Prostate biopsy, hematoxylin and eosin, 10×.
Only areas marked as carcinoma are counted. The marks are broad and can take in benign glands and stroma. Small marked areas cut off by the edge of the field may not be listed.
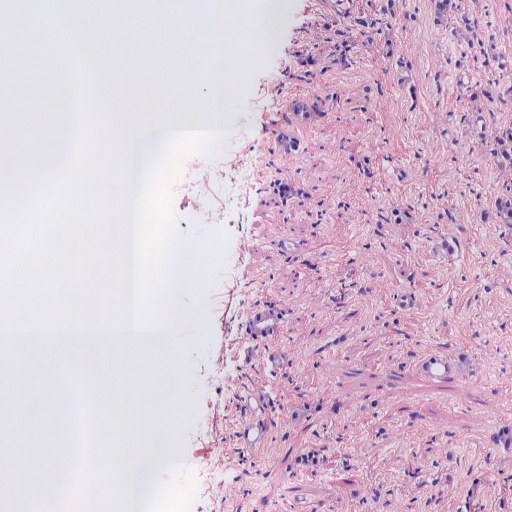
Diagnosis: adenocarcinoma of the prostate
Gleason pattern 5: about 90% of the tissue